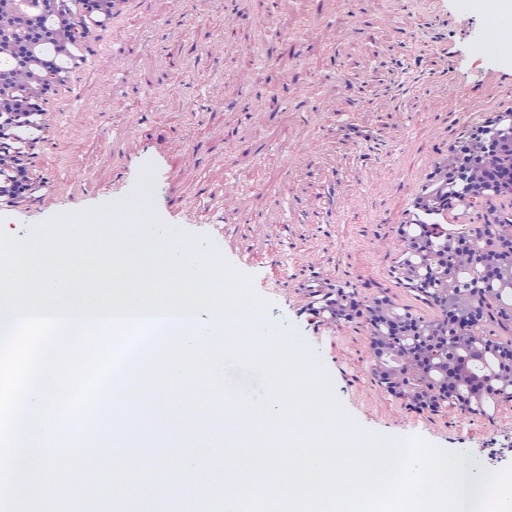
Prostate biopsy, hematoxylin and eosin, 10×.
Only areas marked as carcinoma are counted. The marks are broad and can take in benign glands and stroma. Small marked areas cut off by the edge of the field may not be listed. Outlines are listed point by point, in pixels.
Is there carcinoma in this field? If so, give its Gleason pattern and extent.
Yes: adenocarcinoma of the prostate, Gleason pattern 4.
Pattern 4 in about 35% of the tissue.
Cribriform glands are present.
Pattern 4:
152,0 0,0 0,212 67,197 63,103 84,43
511,104 466,121 421,170 387,255 394,279 421,298 412,311 342,271 308,283 296,303 314,332 370,319 368,382 421,428 465,411 511,433 487,408 511,397